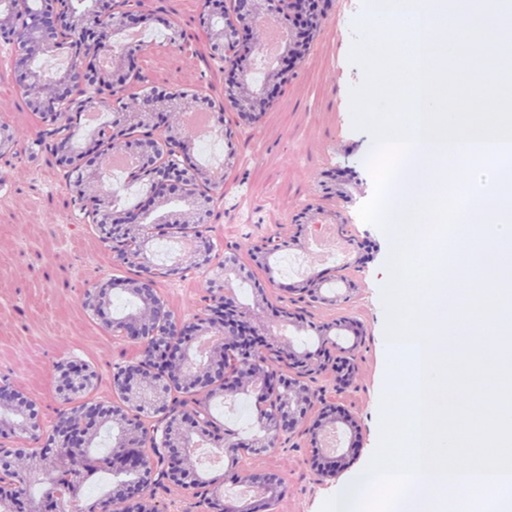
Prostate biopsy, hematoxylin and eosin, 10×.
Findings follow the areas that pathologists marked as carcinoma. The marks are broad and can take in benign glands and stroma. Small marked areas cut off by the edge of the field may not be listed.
Prostatic adenocarcinoma, Gleason pattern 4 in about 85% of the tissue.